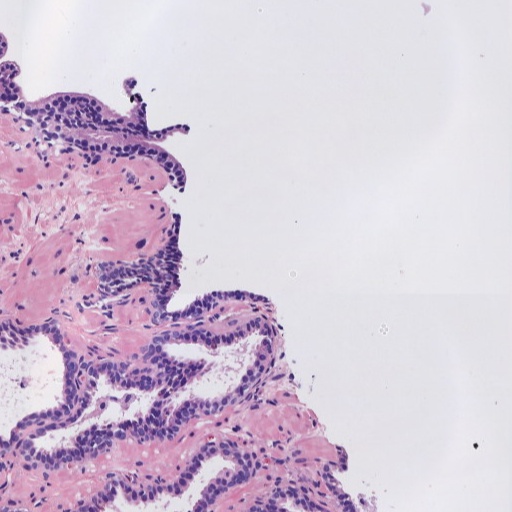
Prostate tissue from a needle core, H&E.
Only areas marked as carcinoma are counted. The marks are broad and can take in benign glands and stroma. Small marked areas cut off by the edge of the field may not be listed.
No carcinoma. Benign prostate.